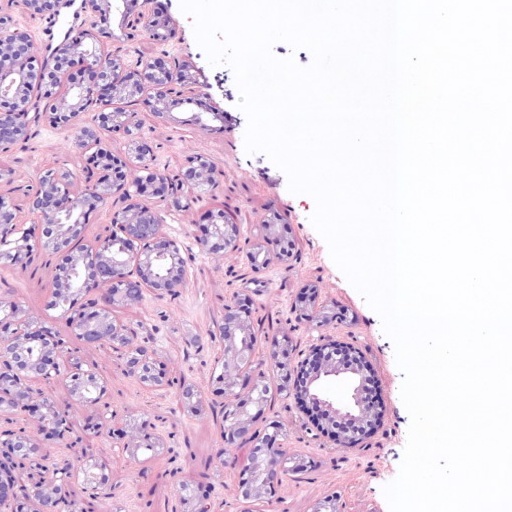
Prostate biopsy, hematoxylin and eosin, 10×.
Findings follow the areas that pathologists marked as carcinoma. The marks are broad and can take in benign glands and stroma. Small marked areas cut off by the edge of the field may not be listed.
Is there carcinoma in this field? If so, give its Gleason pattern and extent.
Yes: prostatic adenocarcinoma, Gleason patterns 4 and 3.
Pattern 4 in about 50% and pattern 3 in under 5% of the tissue.